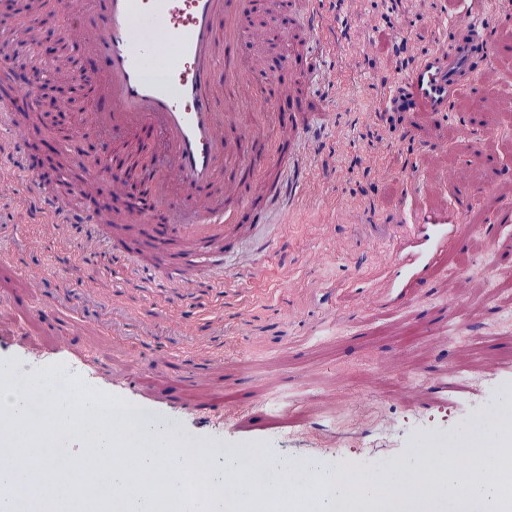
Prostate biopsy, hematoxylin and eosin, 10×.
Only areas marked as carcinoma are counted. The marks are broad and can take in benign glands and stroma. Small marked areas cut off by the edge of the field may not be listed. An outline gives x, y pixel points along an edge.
Benign prostatic tissue; no carcinoma.